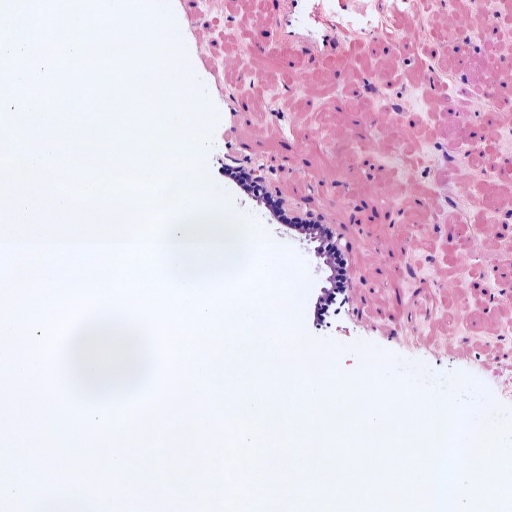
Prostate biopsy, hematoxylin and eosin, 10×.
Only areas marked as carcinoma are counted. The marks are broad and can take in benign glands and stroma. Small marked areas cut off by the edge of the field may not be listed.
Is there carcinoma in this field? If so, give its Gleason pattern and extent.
No carcinoma. Benign prostate.